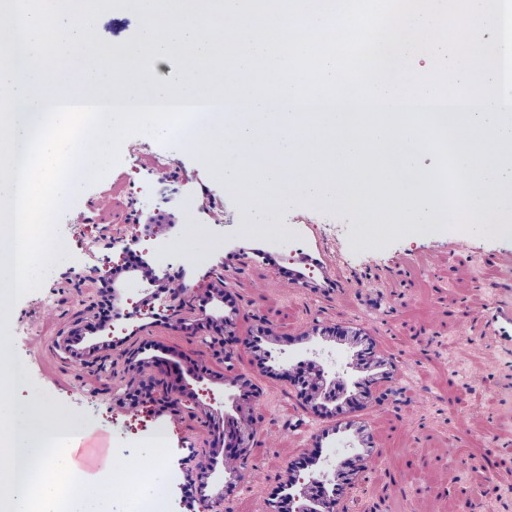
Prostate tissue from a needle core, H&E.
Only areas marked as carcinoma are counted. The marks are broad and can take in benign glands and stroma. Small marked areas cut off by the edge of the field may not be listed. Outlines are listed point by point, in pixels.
No carcinoma. Benign prostate.